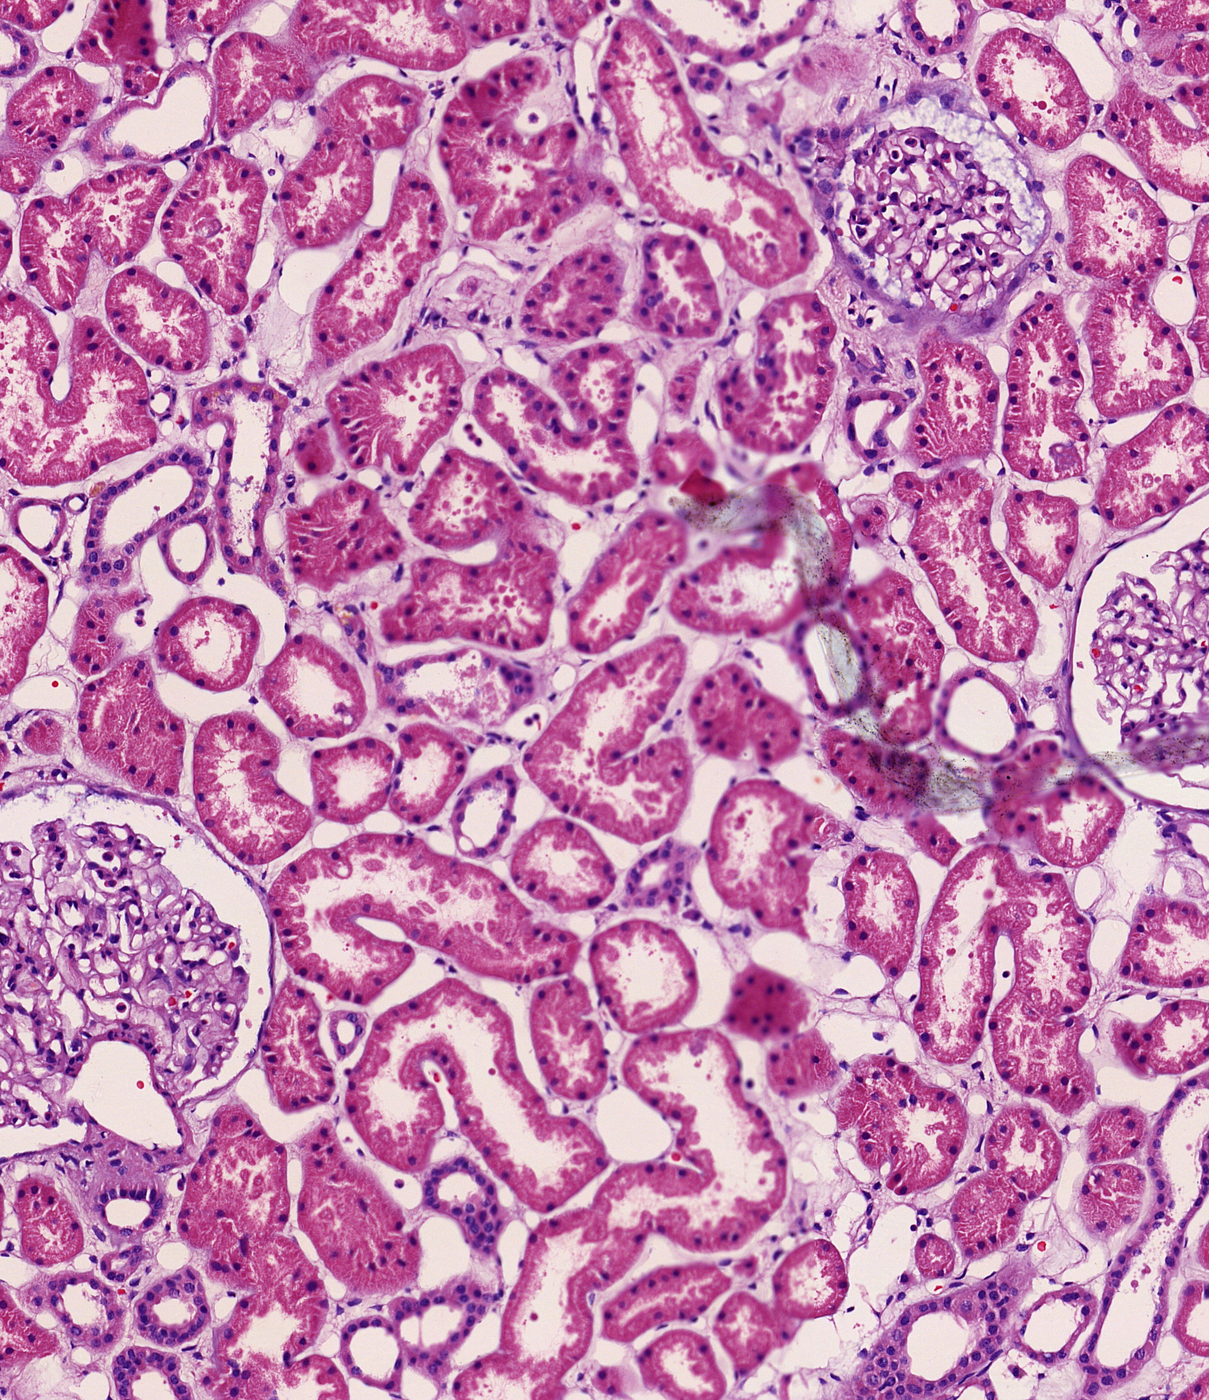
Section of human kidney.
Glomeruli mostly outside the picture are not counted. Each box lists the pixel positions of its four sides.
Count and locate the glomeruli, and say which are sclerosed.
3 glomeruli, none sclerotic.
Non-sclerosed:
- left=0, top=759, right=306, bottom=1176 (cut by the edge)
- left=840, top=101, right=1059, bottom=332
- left=1060, top=481, right=1208, bottom=820 (cut by the edge)